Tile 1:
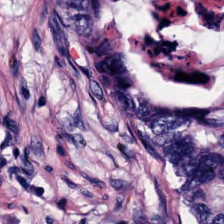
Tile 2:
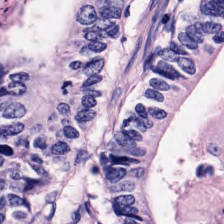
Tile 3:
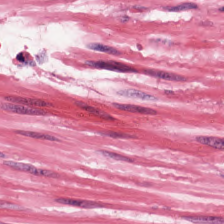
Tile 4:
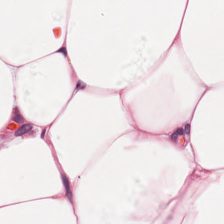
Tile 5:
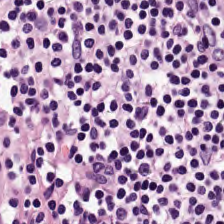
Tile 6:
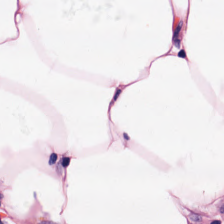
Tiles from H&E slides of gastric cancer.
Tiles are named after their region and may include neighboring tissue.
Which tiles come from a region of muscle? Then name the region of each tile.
Tile 3.
Tile 1: tumor epithelium.
Tile 2: tumor epithelium.
Tile 3: muscle.
Tile 4: adipose tissue.
Tile 5: lymphocyte aggregate.
Tile 6: adipose tissue.